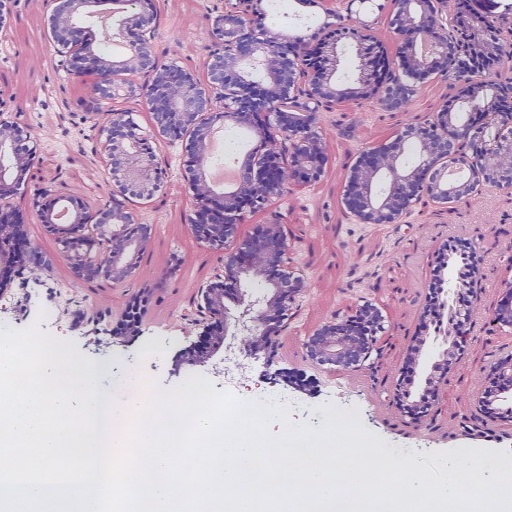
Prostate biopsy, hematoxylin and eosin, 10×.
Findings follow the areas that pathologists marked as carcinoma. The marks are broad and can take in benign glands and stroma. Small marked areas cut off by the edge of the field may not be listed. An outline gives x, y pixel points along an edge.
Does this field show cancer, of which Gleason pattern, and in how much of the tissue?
Yes: adenocarcinoma, Gleason pattern 3.
Pattern 3 in nearly all of the tissue.
Pattern 3:
(0, 0) (0, 315) (41, 290) (49, 323) (178, 335) (193, 367) (511, 450) (503, 0) (291, 0) (303, 31) (266, 0)